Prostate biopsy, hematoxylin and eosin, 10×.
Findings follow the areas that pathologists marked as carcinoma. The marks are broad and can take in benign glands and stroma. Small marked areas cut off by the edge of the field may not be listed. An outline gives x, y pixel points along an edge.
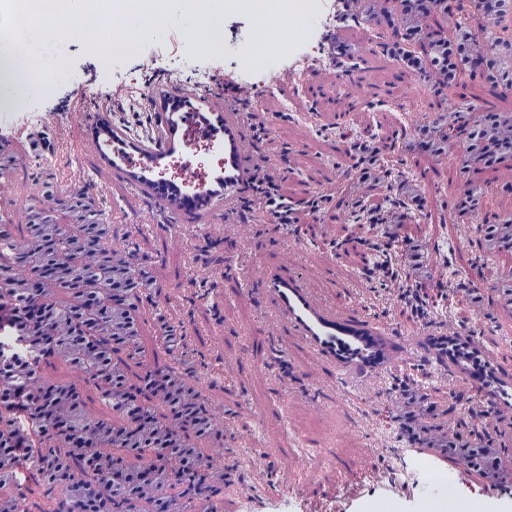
Adenocarcinoma, Gleason pattern 5 in about 55% of the tissue.
Pattern 5:
0,137 0,511 252,511 149,211 112,183 27,180
337,0 432,106 389,151 336,129 355,172 346,215 407,258 404,305 453,377 454,396 435,395 387,365 401,407 390,421 415,448 511,495 511,0